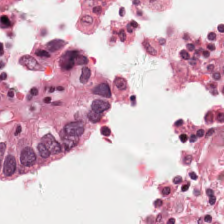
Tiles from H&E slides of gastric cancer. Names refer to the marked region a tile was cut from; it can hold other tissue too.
Tissue type: tumor epithelium.
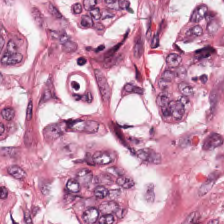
Tissue type: tumor epithelium.
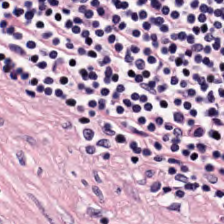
Tissue type: lymphocyte aggregate.
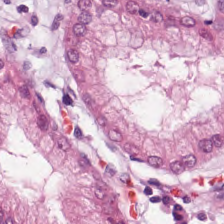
Tissue type: normal gastric mucosa.
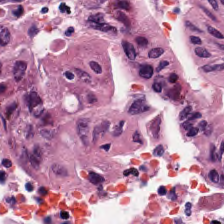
Tissue type: tumor epithelium.
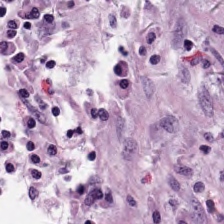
Tissue type: stroma.
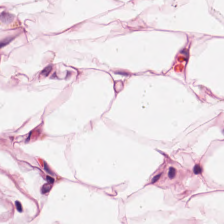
Tissue type: adipose tissue.
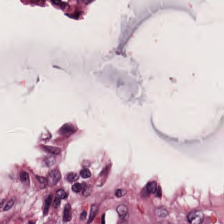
Tissue type: mucin.